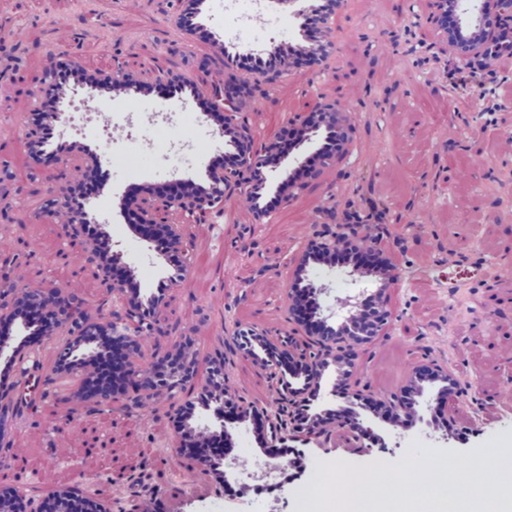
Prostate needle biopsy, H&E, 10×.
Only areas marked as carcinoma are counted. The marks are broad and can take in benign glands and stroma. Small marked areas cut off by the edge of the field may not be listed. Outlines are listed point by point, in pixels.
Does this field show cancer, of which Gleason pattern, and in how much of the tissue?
Benign prostatic tissue; no carcinoma.